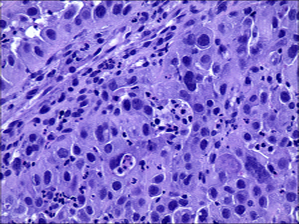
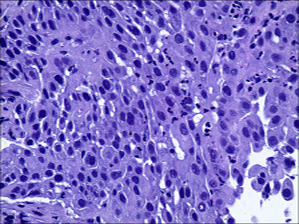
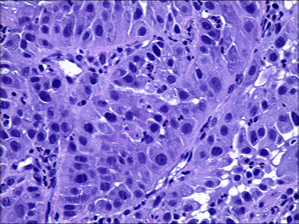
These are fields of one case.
Colorectal biopsy, H&E, 400×.
Impression: colorectal adenocarcinoma.